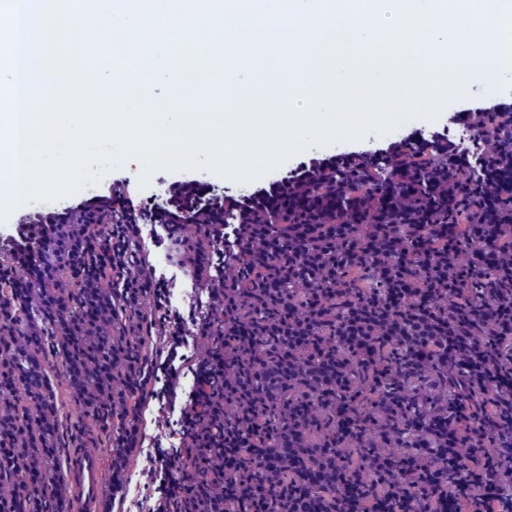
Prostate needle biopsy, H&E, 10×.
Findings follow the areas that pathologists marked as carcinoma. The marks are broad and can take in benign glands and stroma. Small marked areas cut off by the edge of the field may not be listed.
Adenocarcinoma, Gleason pattern 5 in nearly all of the tissue.